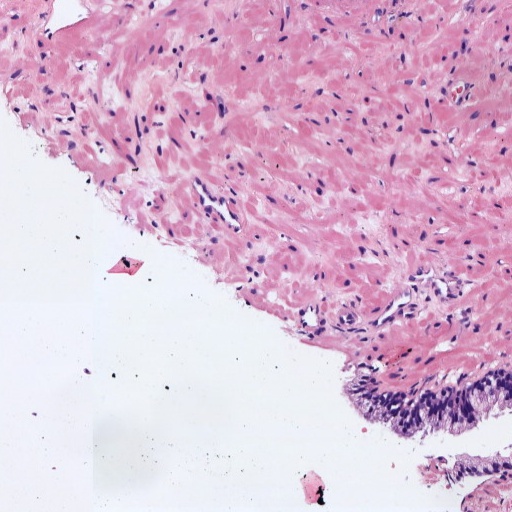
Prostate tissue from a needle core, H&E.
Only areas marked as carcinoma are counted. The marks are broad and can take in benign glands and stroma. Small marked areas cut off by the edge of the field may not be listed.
Benign prostatic tissue; no carcinoma.